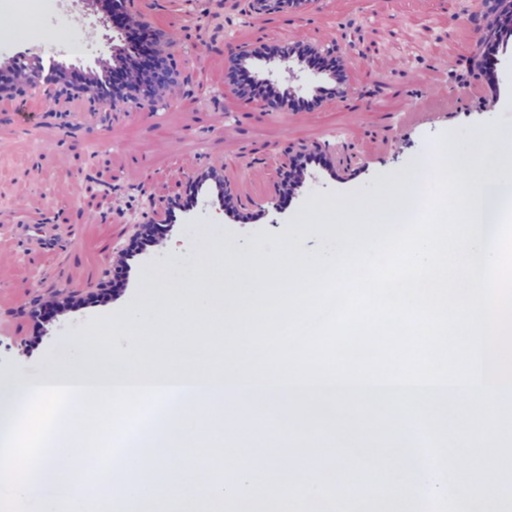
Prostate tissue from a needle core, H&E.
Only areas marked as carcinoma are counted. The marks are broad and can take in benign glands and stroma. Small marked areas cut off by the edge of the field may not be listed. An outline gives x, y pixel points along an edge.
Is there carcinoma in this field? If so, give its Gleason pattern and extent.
Benign prostatic tissue; no carcinoma.